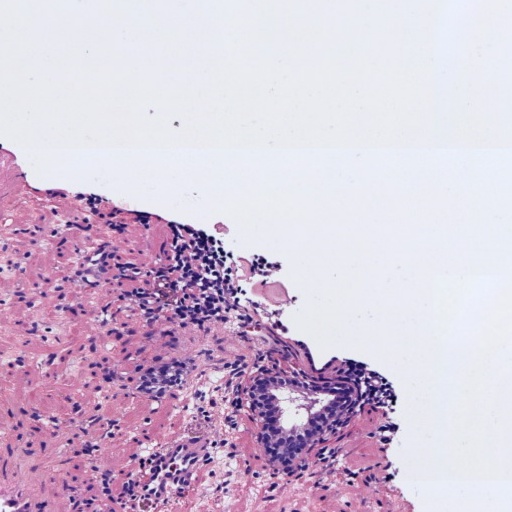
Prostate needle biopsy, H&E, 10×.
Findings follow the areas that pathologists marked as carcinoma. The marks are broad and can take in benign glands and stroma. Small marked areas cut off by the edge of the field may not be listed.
Benign prostatic tissue; no carcinoma.